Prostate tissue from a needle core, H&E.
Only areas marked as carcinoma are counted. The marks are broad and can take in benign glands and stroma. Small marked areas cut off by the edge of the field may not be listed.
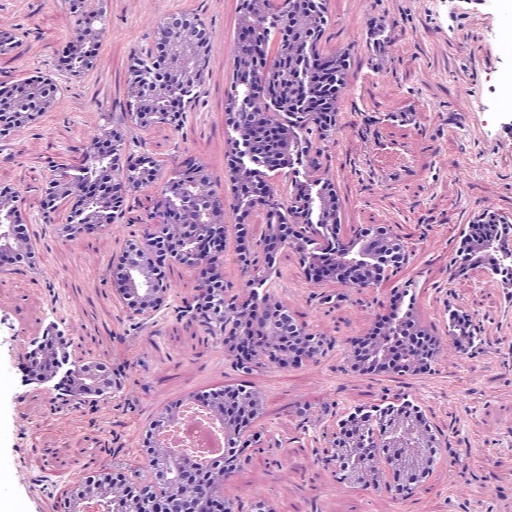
Adenocarcinoma, Gleason pattern 4 in about 80% of the tissue.